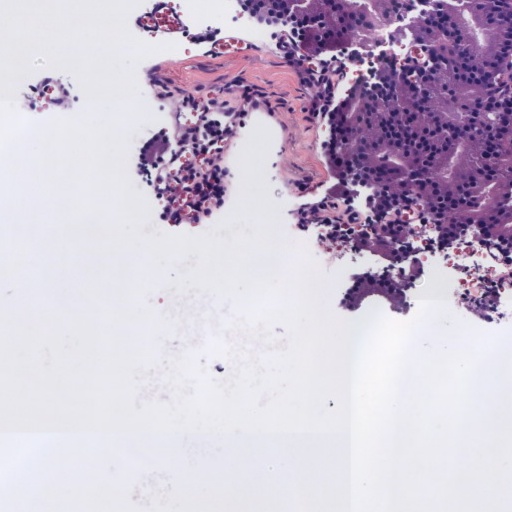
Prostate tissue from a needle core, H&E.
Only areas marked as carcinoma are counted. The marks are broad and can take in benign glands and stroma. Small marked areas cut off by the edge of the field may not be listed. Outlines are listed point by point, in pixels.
Diagnosis: prostatic adenocarcinoma
Gleason pattern 4: about 50% of the tissue
Cribriform glands are present.
Pattern 4:
234,0 303,56 354,62 328,165 376,225 421,217 445,250 476,234 511,268 511,0